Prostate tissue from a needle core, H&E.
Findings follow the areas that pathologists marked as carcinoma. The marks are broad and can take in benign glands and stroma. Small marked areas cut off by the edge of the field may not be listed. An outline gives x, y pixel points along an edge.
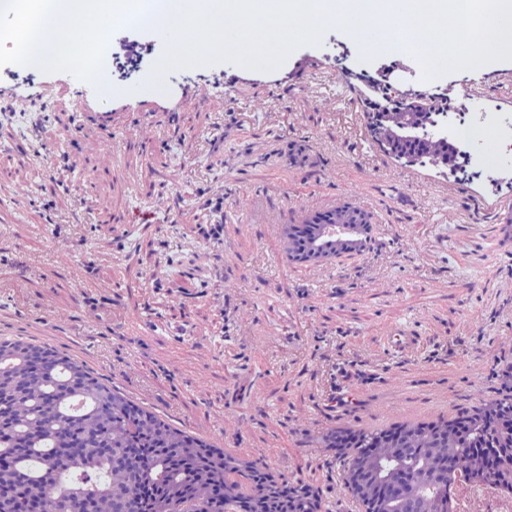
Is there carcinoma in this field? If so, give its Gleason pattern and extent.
Yes: adenocarcinoma of the prostate, Gleason pattern 4.
Pattern 4 in about 30% of the tissue.
There is a cribriform component.
Pattern 4:
0,331 0,511 511,511 511,384 390,422 336,416 316,449 278,456 52,333
332,69 329,77 340,93 343,115 361,142 487,223 496,256 511,253 511,184 493,200 483,200 470,186 469,160 440,133 440,120 460,122 460,109 419,91 384,60 377,66 354,66 352,61